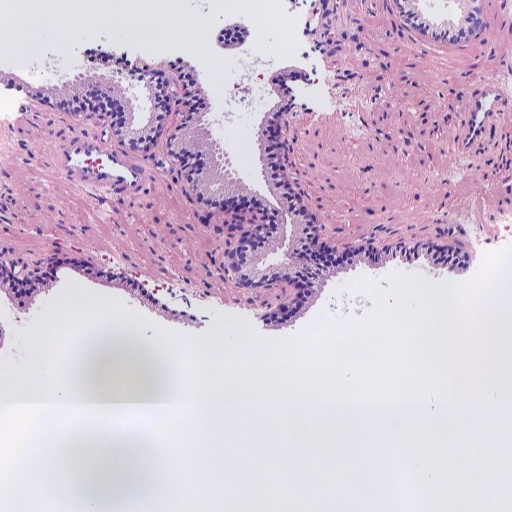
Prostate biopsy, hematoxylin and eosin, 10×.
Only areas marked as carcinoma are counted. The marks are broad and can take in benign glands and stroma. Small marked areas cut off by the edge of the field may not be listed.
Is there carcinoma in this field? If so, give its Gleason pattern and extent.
Benign prostatic tissue; no carcinoma.